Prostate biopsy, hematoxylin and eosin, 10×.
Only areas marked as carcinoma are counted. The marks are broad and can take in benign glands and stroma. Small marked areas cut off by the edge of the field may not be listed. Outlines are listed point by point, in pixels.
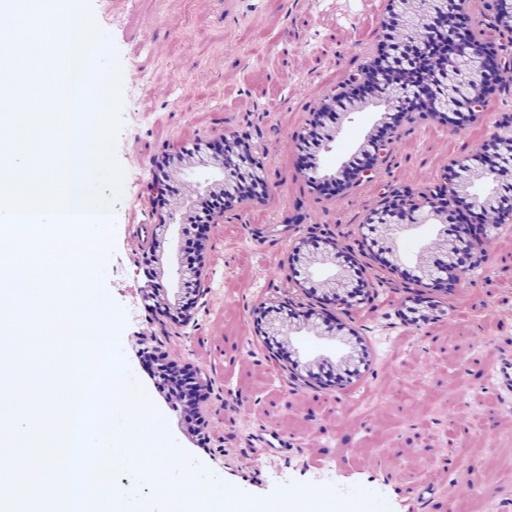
No carcinoma. Benign prostate.